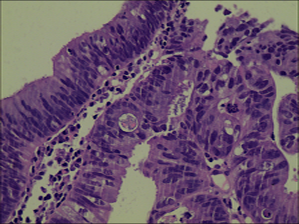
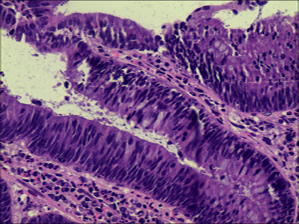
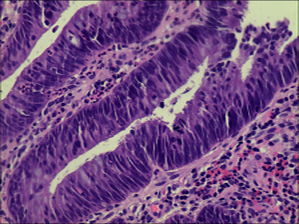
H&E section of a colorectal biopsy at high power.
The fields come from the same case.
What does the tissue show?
High-grade intraepithelial neoplasia.